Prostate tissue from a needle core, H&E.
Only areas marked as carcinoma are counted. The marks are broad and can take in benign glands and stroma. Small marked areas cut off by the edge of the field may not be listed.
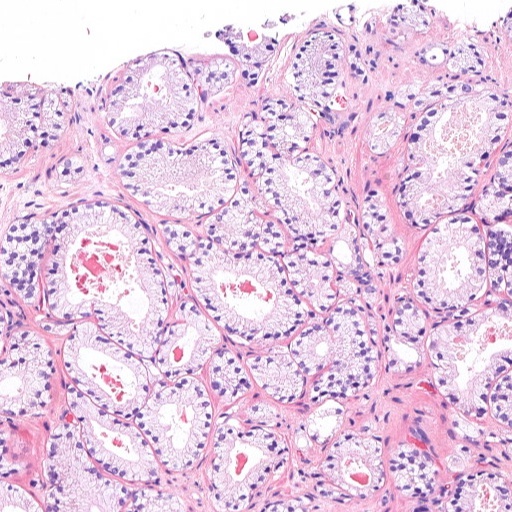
Prostatic adenocarcinoma, Gleason pattern 3 in nearly all of the tissue.